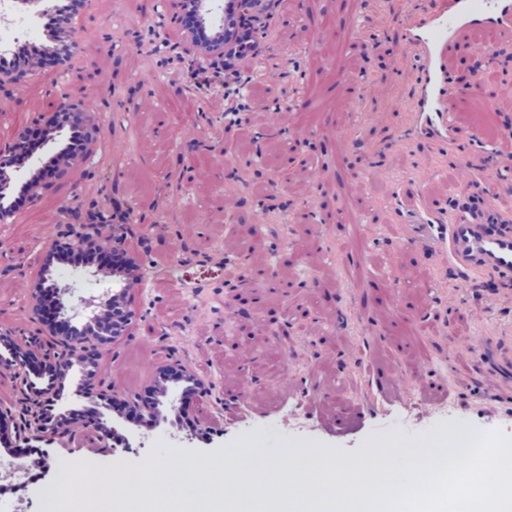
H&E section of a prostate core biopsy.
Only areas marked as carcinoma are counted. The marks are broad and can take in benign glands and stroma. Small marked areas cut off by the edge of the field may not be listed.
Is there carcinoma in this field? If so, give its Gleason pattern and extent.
Benign prostatic tissue; no carcinoma.